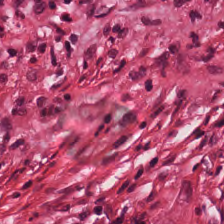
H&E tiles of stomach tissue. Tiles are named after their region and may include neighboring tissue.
Stroma.
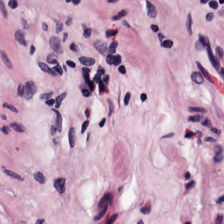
Stroma.
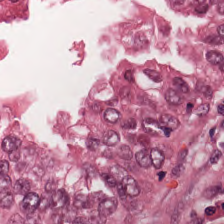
Tumor epithelium.
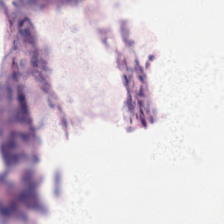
Mucus.
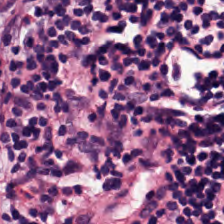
Lymphocyte aggregate.
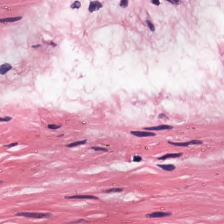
Muscle.